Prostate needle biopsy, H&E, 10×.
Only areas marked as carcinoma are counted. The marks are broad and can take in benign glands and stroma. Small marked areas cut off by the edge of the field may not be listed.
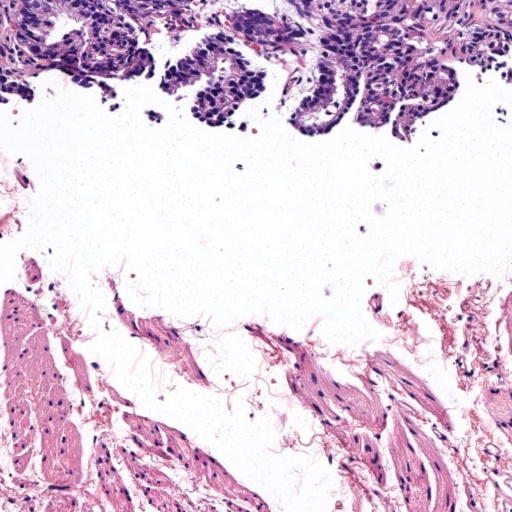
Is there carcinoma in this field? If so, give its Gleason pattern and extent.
Yes: adenocarcinoma, Gleason pattern 4.
Pattern 4 in about 15% of the tissue.
No cribriform glands.